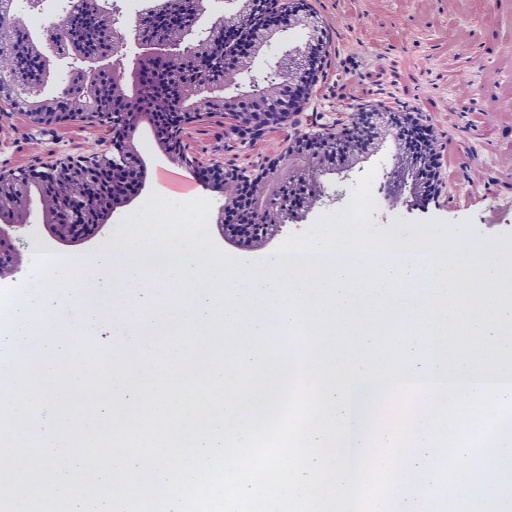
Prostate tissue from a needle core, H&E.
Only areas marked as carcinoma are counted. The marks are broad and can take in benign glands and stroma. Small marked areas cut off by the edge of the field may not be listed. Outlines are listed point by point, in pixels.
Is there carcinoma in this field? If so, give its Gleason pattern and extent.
Benign prostatic tissue; no carcinoma.